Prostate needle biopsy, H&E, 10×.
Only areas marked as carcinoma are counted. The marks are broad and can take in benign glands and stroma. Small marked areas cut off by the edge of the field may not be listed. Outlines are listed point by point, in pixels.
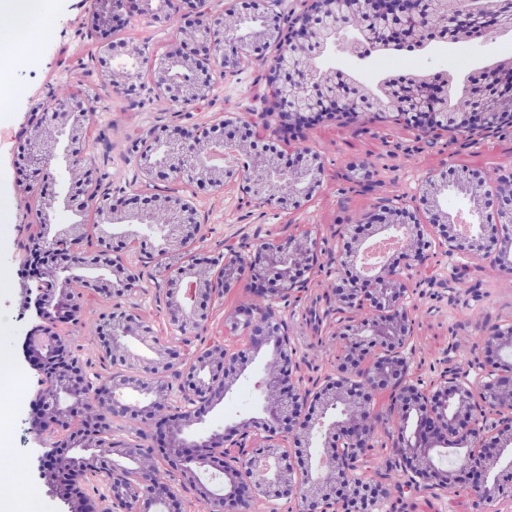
Adenocarcinoma of the prostate, Gleason pattern 3 in about 80% of the tissue.
Pattern 3:
(98, 0) (24, 166) (63, 511) (511, 511) (511, 313) (486, 293) (511, 275) (511, 171) (438, 168) (352, 219) (369, 163) (267, 137) (300, 0)